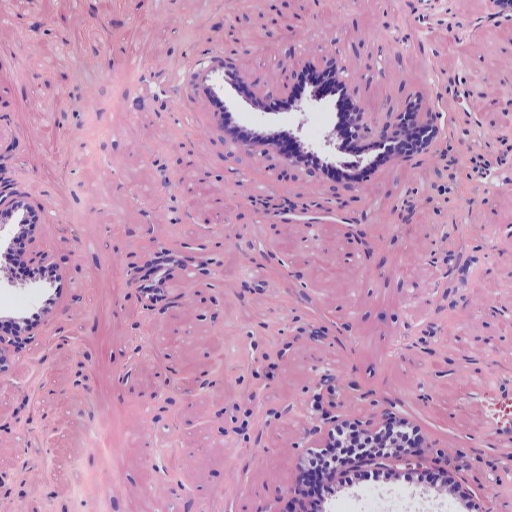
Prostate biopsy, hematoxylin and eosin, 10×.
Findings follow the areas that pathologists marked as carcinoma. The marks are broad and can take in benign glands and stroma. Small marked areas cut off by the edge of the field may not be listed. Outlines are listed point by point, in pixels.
No carcinoma. Benign prostate.